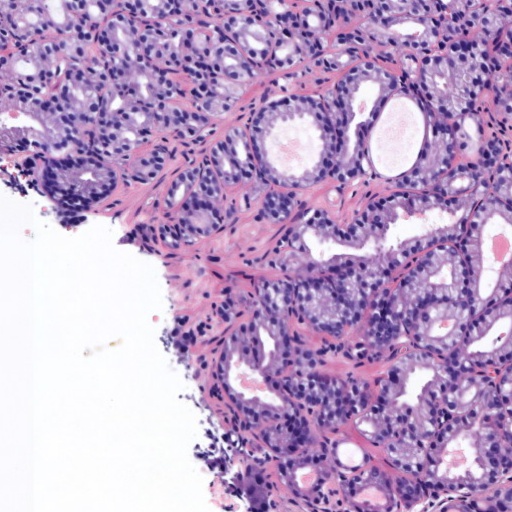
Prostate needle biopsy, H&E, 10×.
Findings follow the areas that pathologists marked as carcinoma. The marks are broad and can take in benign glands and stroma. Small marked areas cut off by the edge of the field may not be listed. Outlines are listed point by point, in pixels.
Prostatic adenocarcinoma, Gleason pattern 4 in about 25% of the tissue.
Pattern 4:
0,139 58,216 110,219 169,130 258,107 383,0 0,0